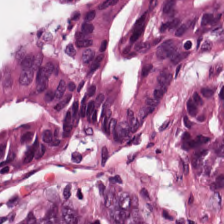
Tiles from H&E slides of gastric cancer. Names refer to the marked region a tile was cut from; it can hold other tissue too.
Tissue type: tumor epithelium.
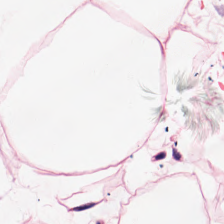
Tissue type: adipose tissue.
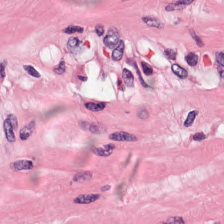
Tissue type: muscle.
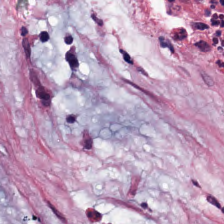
Tissue type: mucus.
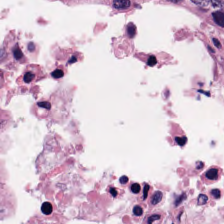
Tissue type: debris.
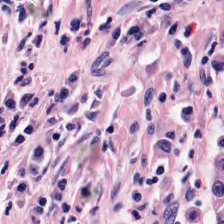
Tissue type: stroma.